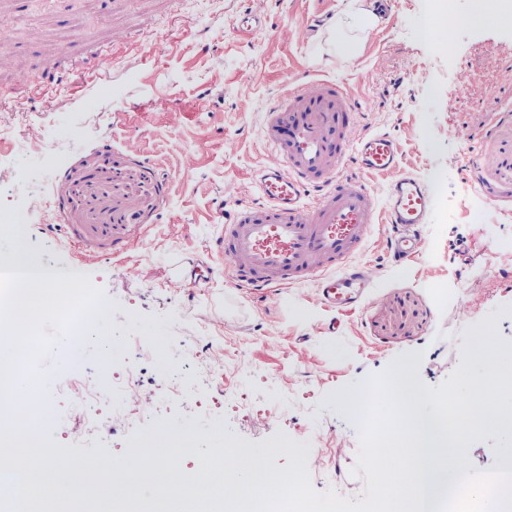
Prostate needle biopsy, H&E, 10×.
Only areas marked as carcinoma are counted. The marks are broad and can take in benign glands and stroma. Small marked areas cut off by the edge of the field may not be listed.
Benign prostatic tissue; no carcinoma.